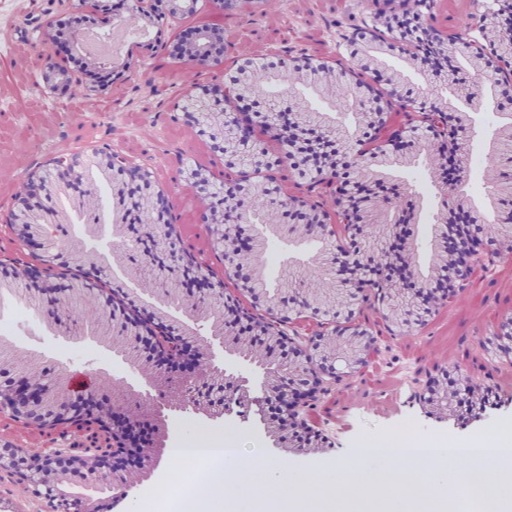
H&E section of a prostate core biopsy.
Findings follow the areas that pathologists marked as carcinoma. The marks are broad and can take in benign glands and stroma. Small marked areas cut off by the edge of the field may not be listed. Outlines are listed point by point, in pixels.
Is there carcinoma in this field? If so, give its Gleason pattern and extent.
Yes: adenocarcinoma of the prostate, Gleason pattern 3.
Pattern 3 in about 5% of the tissue.
Pattern 3:
(0, 115) (28, 97) (43, 96) (53, 104) (72, 102) (80, 79) (95, 93) (119, 97) (155, 58) (166, 58) (179, 68) (202, 69) (223, 56) (233, 41) (223, 27) (210, 25) (215, 12) (268, 16) (292, 0) (52, 0) (50, 23) (22, 47) (40, 57) (41, 63) (25, 76) (24, 92) (0, 101)